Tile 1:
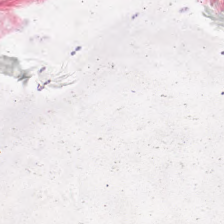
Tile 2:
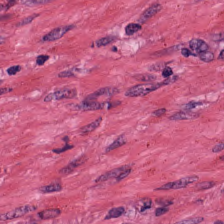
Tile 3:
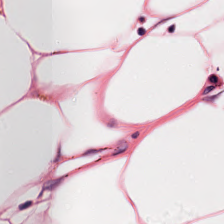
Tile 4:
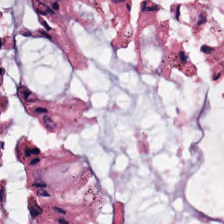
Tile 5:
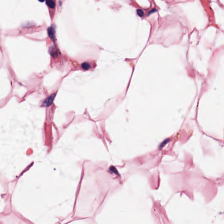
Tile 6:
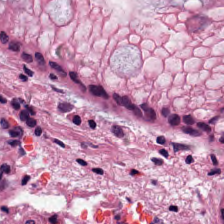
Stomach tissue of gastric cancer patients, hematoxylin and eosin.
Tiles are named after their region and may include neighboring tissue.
Tile 1: mucus.
Tile 2: muscle.
Tile 3: adipose tissue.
Tile 4: mucus.
Tile 5: adipose tissue.
Tile 6: normal mucosa.